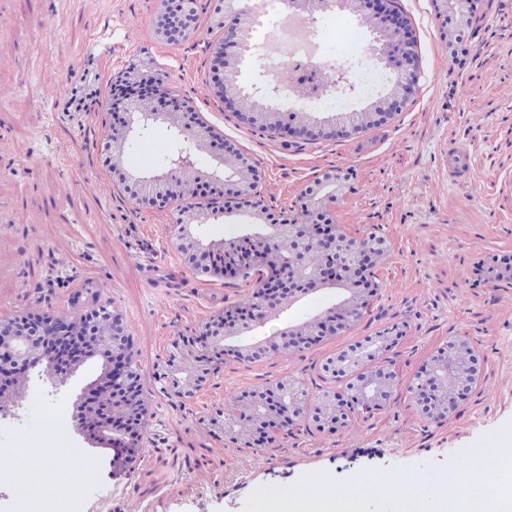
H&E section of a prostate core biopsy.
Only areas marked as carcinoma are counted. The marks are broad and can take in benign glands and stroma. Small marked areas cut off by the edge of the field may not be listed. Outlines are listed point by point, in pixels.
Adenocarcinoma, Gleason pattern 4 in about 75% of the tissue.
Pattern 4:
(93, 14) (45, 115) (110, 247) (147, 284) (154, 337) (142, 358) (137, 304) (92, 218) (27, 219) (0, 240) (0, 406) (37, 362) (58, 382) (103, 354) (107, 376) (78, 419) (125, 474) (144, 470) (153, 424) (171, 413) (197, 444) (259, 456) (374, 424) (424, 436) (453, 425) (493, 374) (500, 314) (445, 278) (426, 296) (394, 288) (398, 173) (353, 226) (368, 170) (430, 85) (410, 0) (113, 0)
(511, 0) (420, 0) (436, 51) (437, 87) (430, 133) (434, 152) (449, 180) (472, 172) (478, 159) (480, 142) (467, 121) (465, 96) (475, 64) (490, 43) (499, 45) (503, 75) (511, 78)
(511, 249) (466, 265) (462, 271) (465, 288) (480, 297) (511, 300)